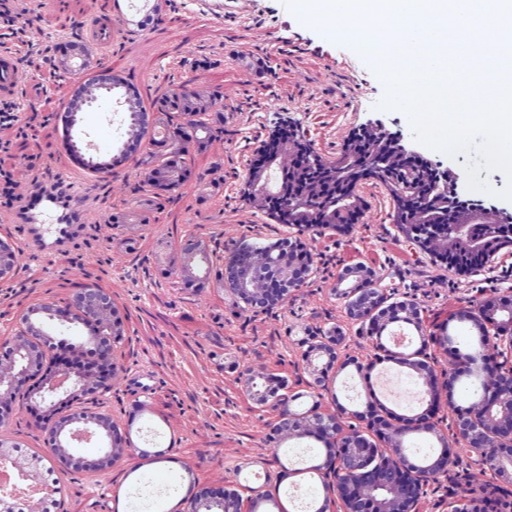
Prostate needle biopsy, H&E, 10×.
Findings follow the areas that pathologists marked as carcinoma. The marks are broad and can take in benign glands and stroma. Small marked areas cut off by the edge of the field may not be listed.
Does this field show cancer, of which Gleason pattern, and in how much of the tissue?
Yes: adenocarcinoma of the prostate, Gleason pattern 3.
Pattern 3 in about 10% of the tissue.